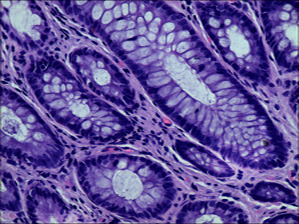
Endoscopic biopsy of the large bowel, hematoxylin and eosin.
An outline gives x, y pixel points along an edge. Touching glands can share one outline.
The tissue shows benign colorectal glands without dysplasia.
Glands:
(0, 0) (0, 24) (10, 37) (26, 47) (41, 46) (49, 28) (34, 0)
(0, 87) (0, 156) (48, 168) (59, 166) (63, 148) (57, 135) (20, 96)
(0, 169) (0, 209) (19, 211) (21, 209) (19, 187) (8, 173)
(31, 64) (27, 79) (39, 102) (59, 123) (95, 142) (113, 141) (132, 131) (132, 124) (108, 103) (131, 103) (134, 90) (103, 55) (74, 49) (70, 69) (46, 53)
(31, 184) (27, 214) (32, 223) (84, 223) (86, 215) (74, 205) (67, 206) (54, 193) (50, 193) (41, 180)
(52, 0) (123, 59) (154, 104) (193, 138) (243, 166) (284, 164) (285, 142) (263, 106) (183, 14) (163, 0)
(77, 166) (83, 191) (98, 207) (143, 218) (156, 217) (171, 205) (175, 190) (169, 172) (158, 163) (110, 154)
(173, 146) (174, 150) (195, 169) (215, 176) (230, 176) (234, 173) (224, 161) (199, 145) (177, 140)
(176, 223) (247, 223) (247, 216) (232, 205) (206, 200) (186, 204)
(209, 0) (200, 18) (224, 60) (247, 78) (263, 80) (269, 67) (252, 22) (228, 2)
(247, 192) (260, 202) (281, 201) (289, 204) (296, 199) (291, 190) (272, 182) (260, 181)
(262, 0) (265, 35) (277, 63) (288, 71) (298, 70) (298, 0)